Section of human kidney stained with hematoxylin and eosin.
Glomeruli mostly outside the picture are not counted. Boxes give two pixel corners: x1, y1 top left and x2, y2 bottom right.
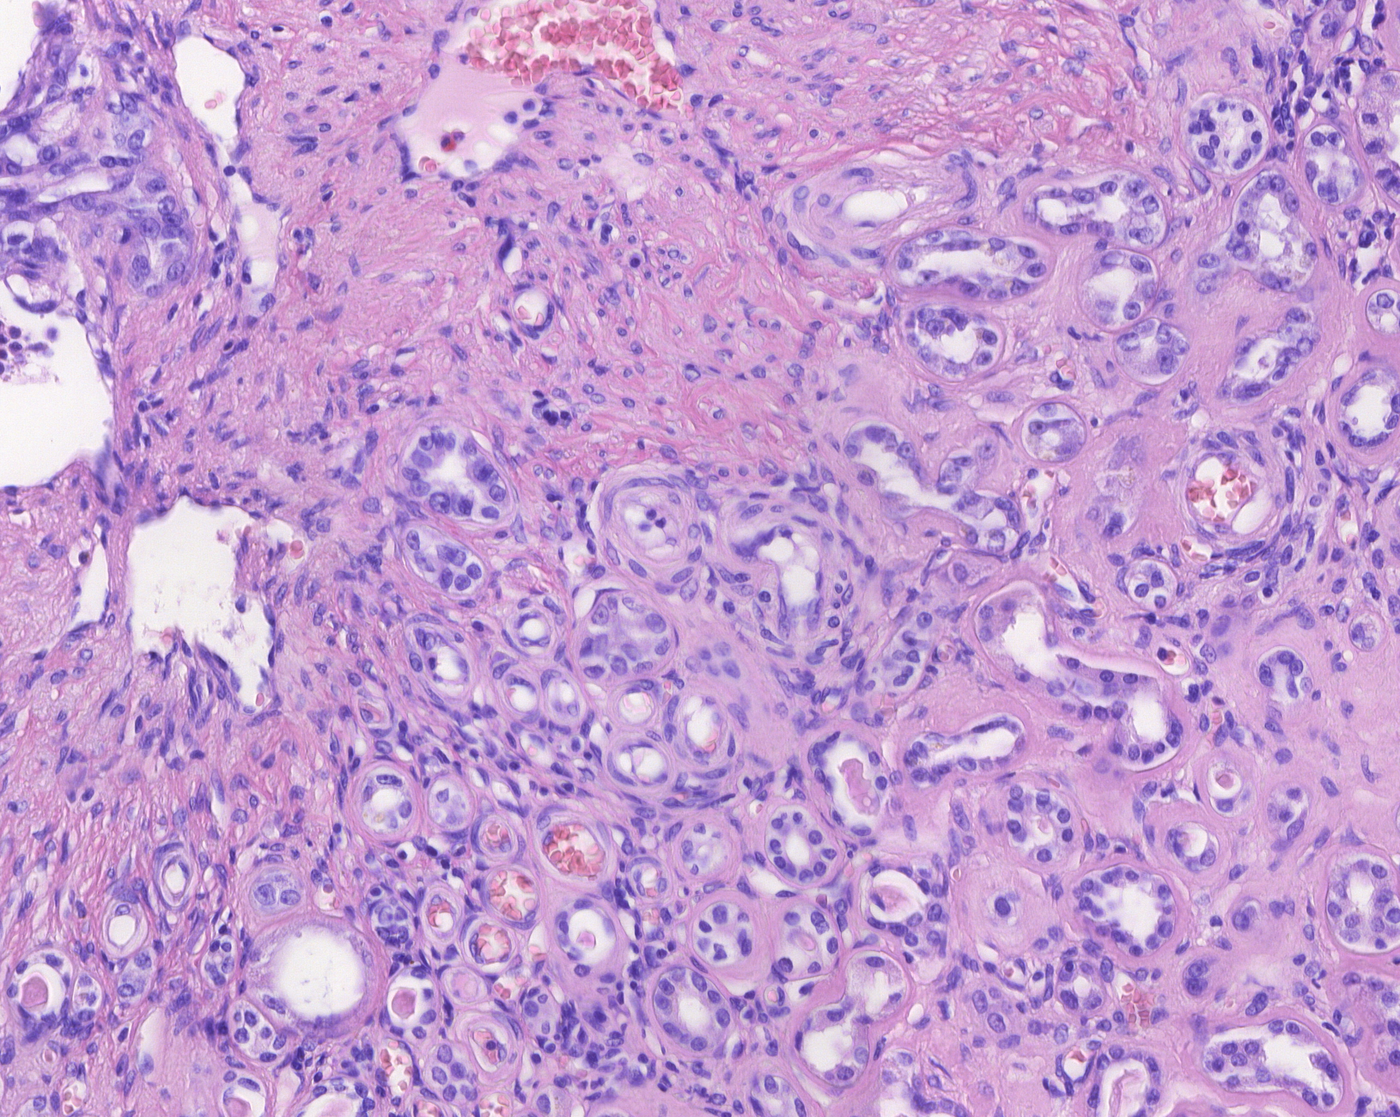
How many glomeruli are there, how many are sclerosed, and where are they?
No glomeruli in this field.